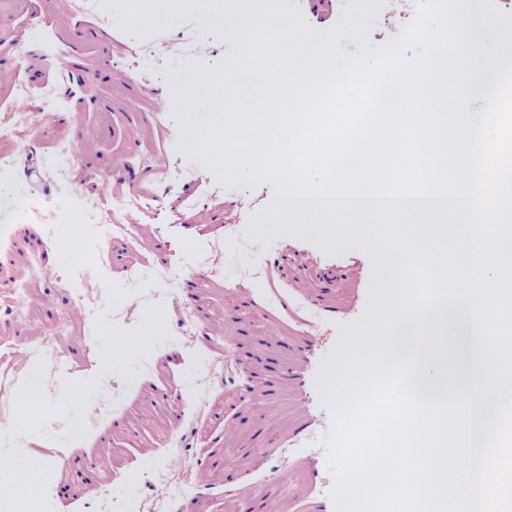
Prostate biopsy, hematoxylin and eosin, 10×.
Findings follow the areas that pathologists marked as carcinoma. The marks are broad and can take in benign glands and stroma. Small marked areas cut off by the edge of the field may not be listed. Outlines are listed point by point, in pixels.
Benign prostatic tissue; no carcinoma.